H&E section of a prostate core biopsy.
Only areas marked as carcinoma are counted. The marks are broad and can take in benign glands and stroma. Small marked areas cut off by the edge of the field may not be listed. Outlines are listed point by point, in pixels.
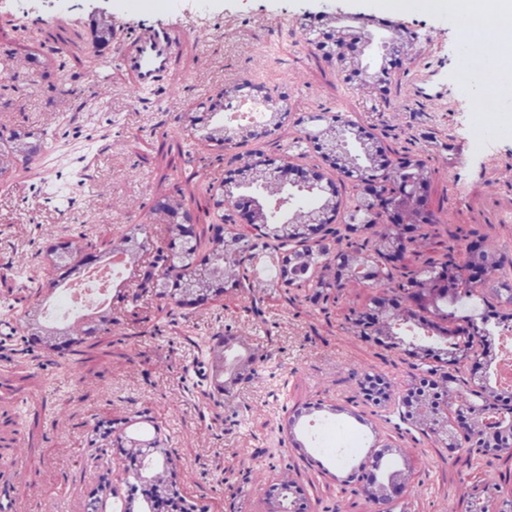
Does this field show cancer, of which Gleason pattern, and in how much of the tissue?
Yes: adenocarcinoma of the prostate, Gleason pattern 4.
Pattern 4 in nearly all of the tissue.
Pattern 4:
388,35 344,8 139,51 0,27 0,511 511,511 511,232 441,239 449,134